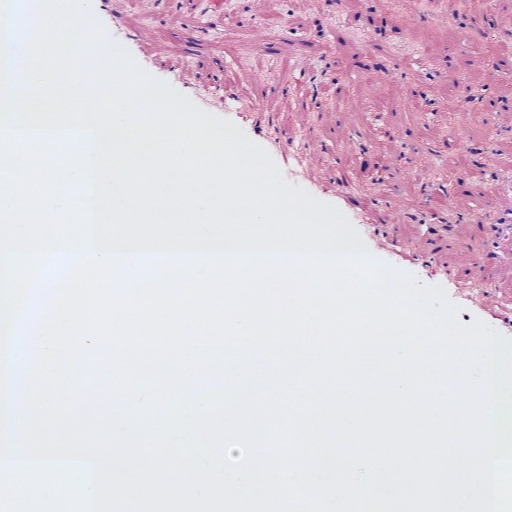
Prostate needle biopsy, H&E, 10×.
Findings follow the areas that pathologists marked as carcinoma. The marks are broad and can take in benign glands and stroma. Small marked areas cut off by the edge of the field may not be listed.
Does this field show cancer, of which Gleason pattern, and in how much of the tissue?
No carcinoma. Benign prostate.